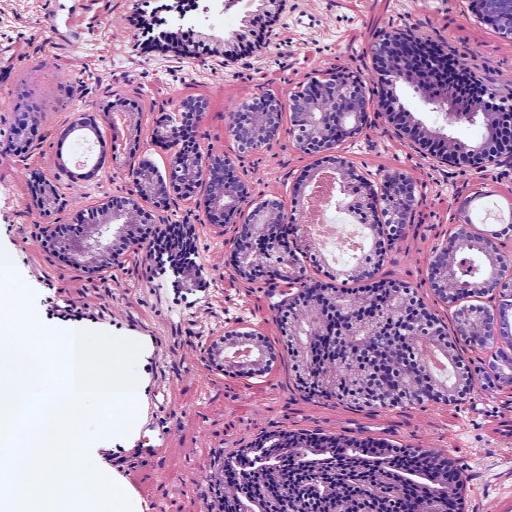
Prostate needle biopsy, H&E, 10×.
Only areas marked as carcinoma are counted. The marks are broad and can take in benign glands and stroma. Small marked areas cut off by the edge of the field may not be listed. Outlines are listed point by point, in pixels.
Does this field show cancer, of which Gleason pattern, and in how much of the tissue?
Yes: prostatic adenocarcinoma, Gleason patterns 4 and 3.
Pattern 4 in about 20% and pattern 3 in about 5% of the tissue.
There is a cribriform component.
Pattern 4:
422,292 380,278 275,300 270,314 298,397 213,454 208,472 223,511 473,511 466,454 411,420 463,406 482,383
Pattern 3:
448,199 430,224 426,248 430,279 439,305 473,352 487,381 511,399 511,177